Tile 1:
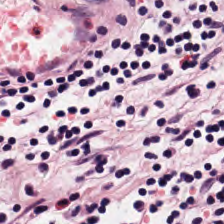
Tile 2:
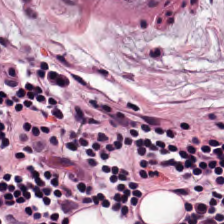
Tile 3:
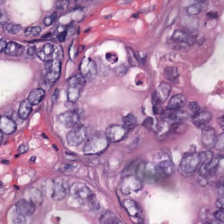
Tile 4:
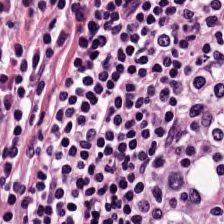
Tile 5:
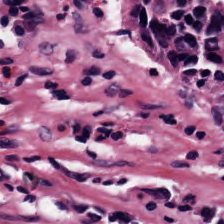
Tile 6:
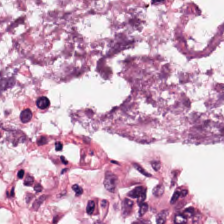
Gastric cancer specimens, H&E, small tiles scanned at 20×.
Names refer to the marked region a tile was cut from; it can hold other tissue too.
Tile 1: lymphocyte aggregate.
Tile 2: lymphocyte aggregate.
Tile 3: tumor epithelium.
Tile 4: lymphocyte aggregate.
Tile 5: stroma.
Tile 6: debris.